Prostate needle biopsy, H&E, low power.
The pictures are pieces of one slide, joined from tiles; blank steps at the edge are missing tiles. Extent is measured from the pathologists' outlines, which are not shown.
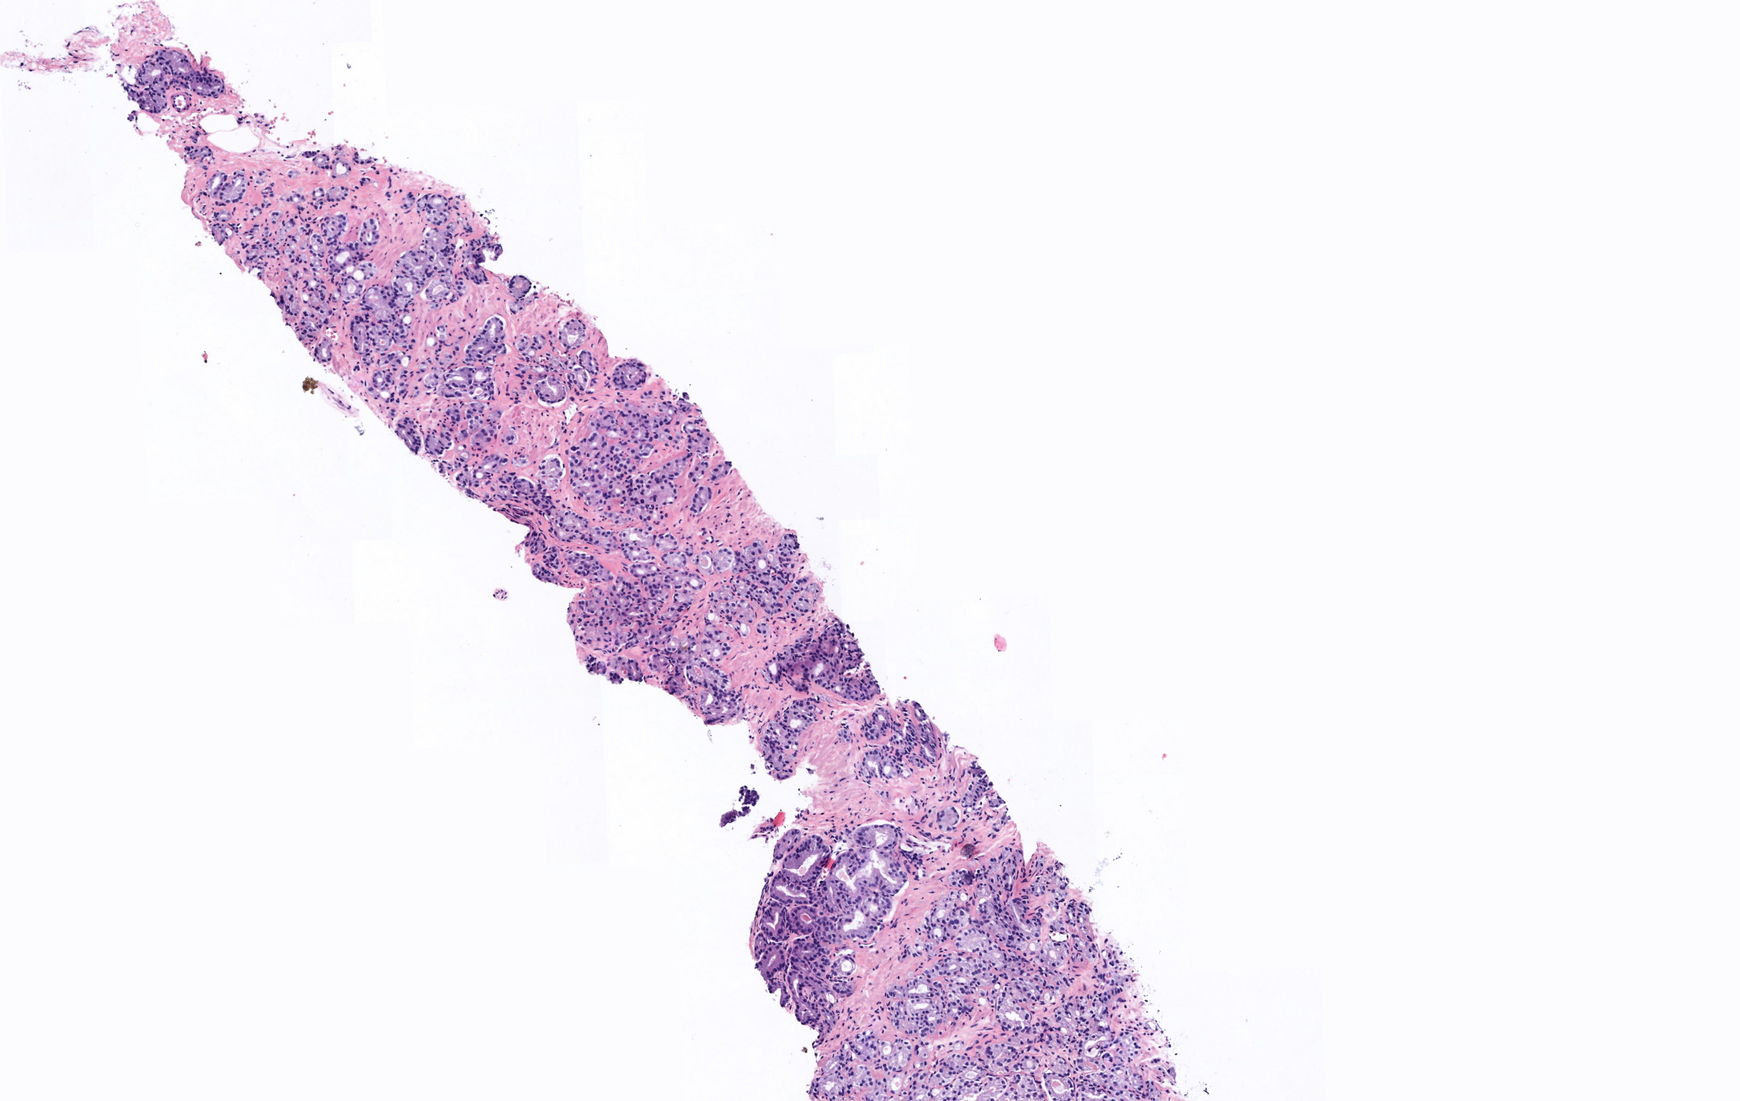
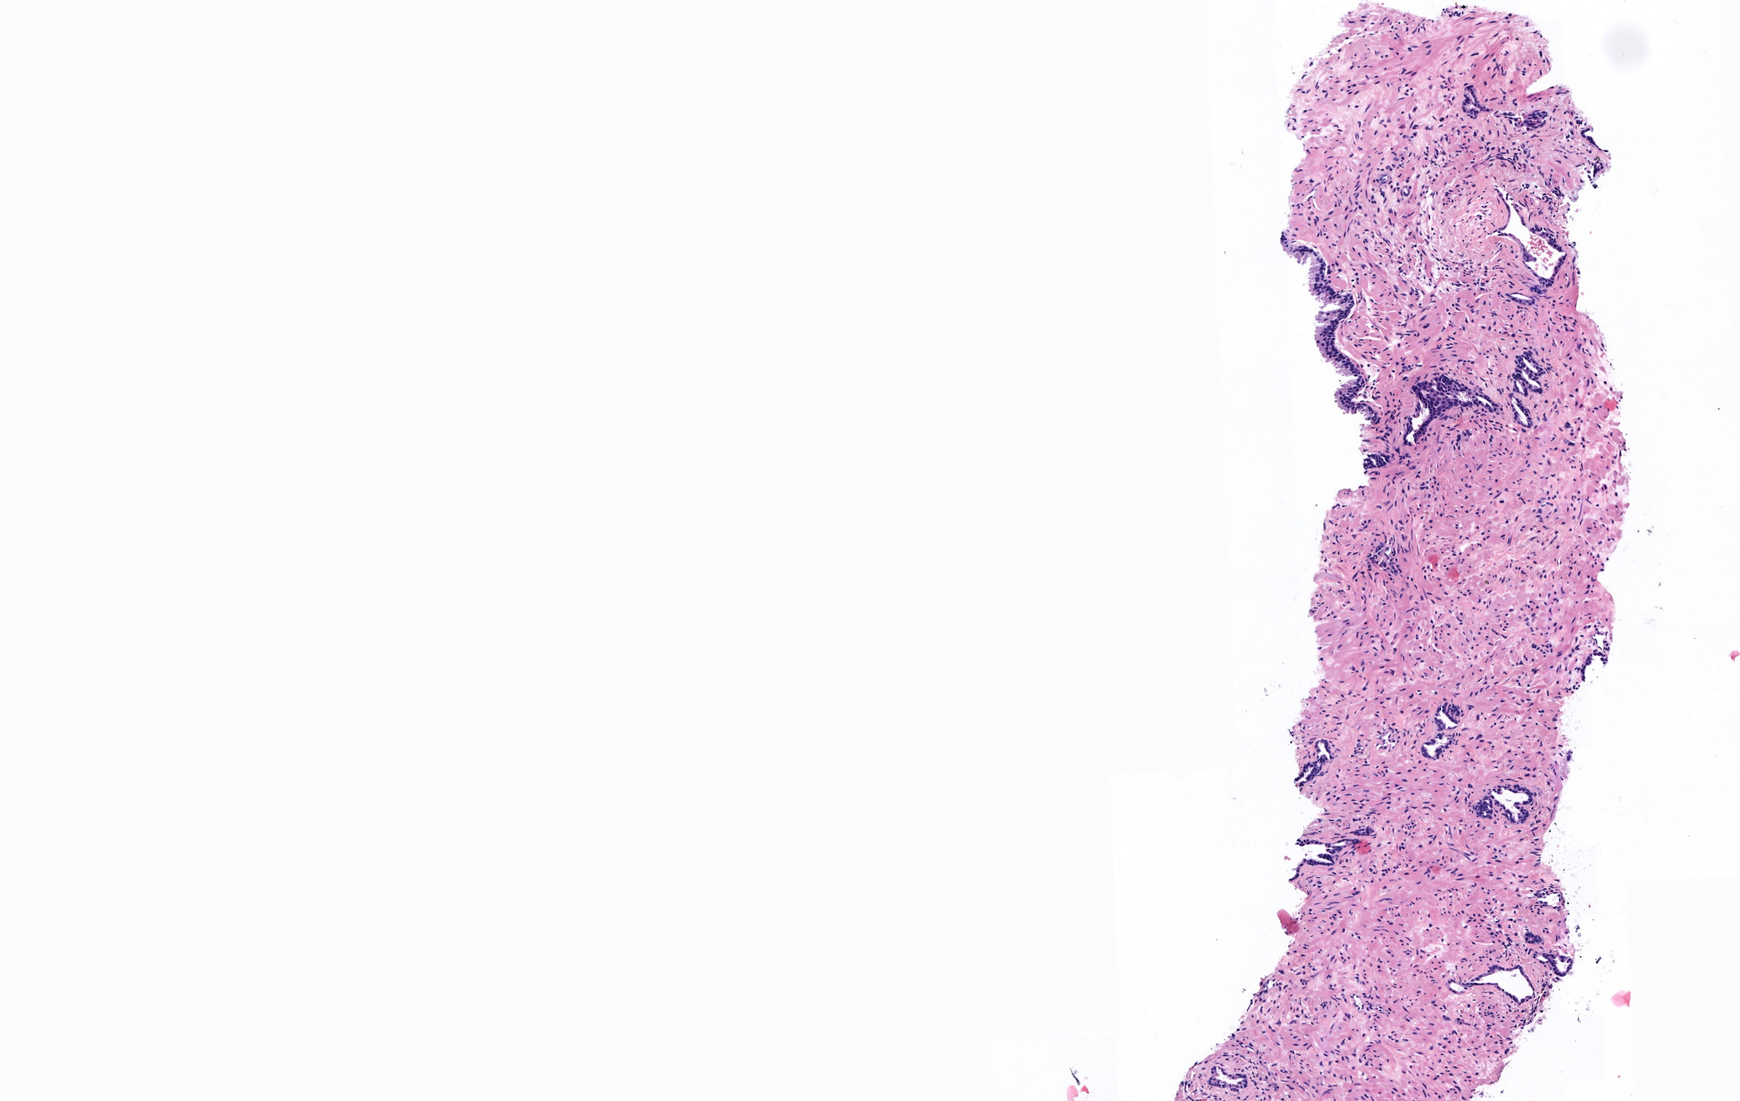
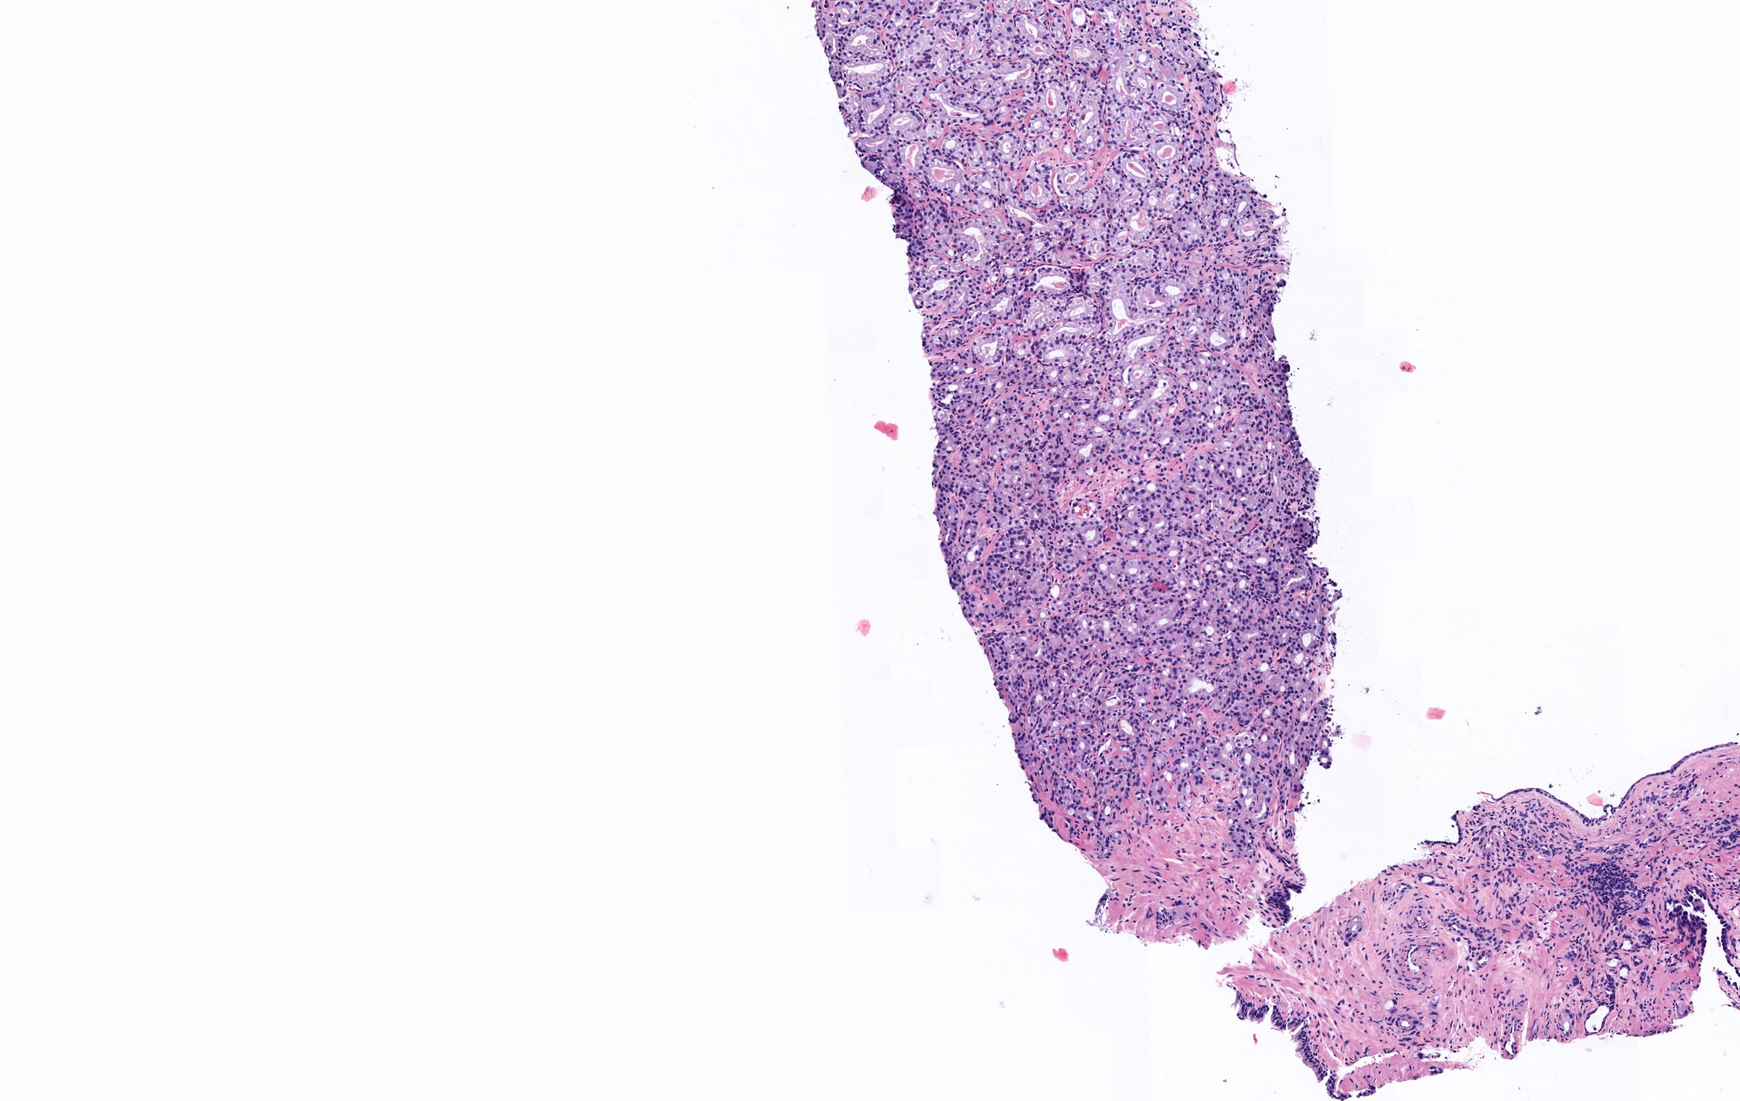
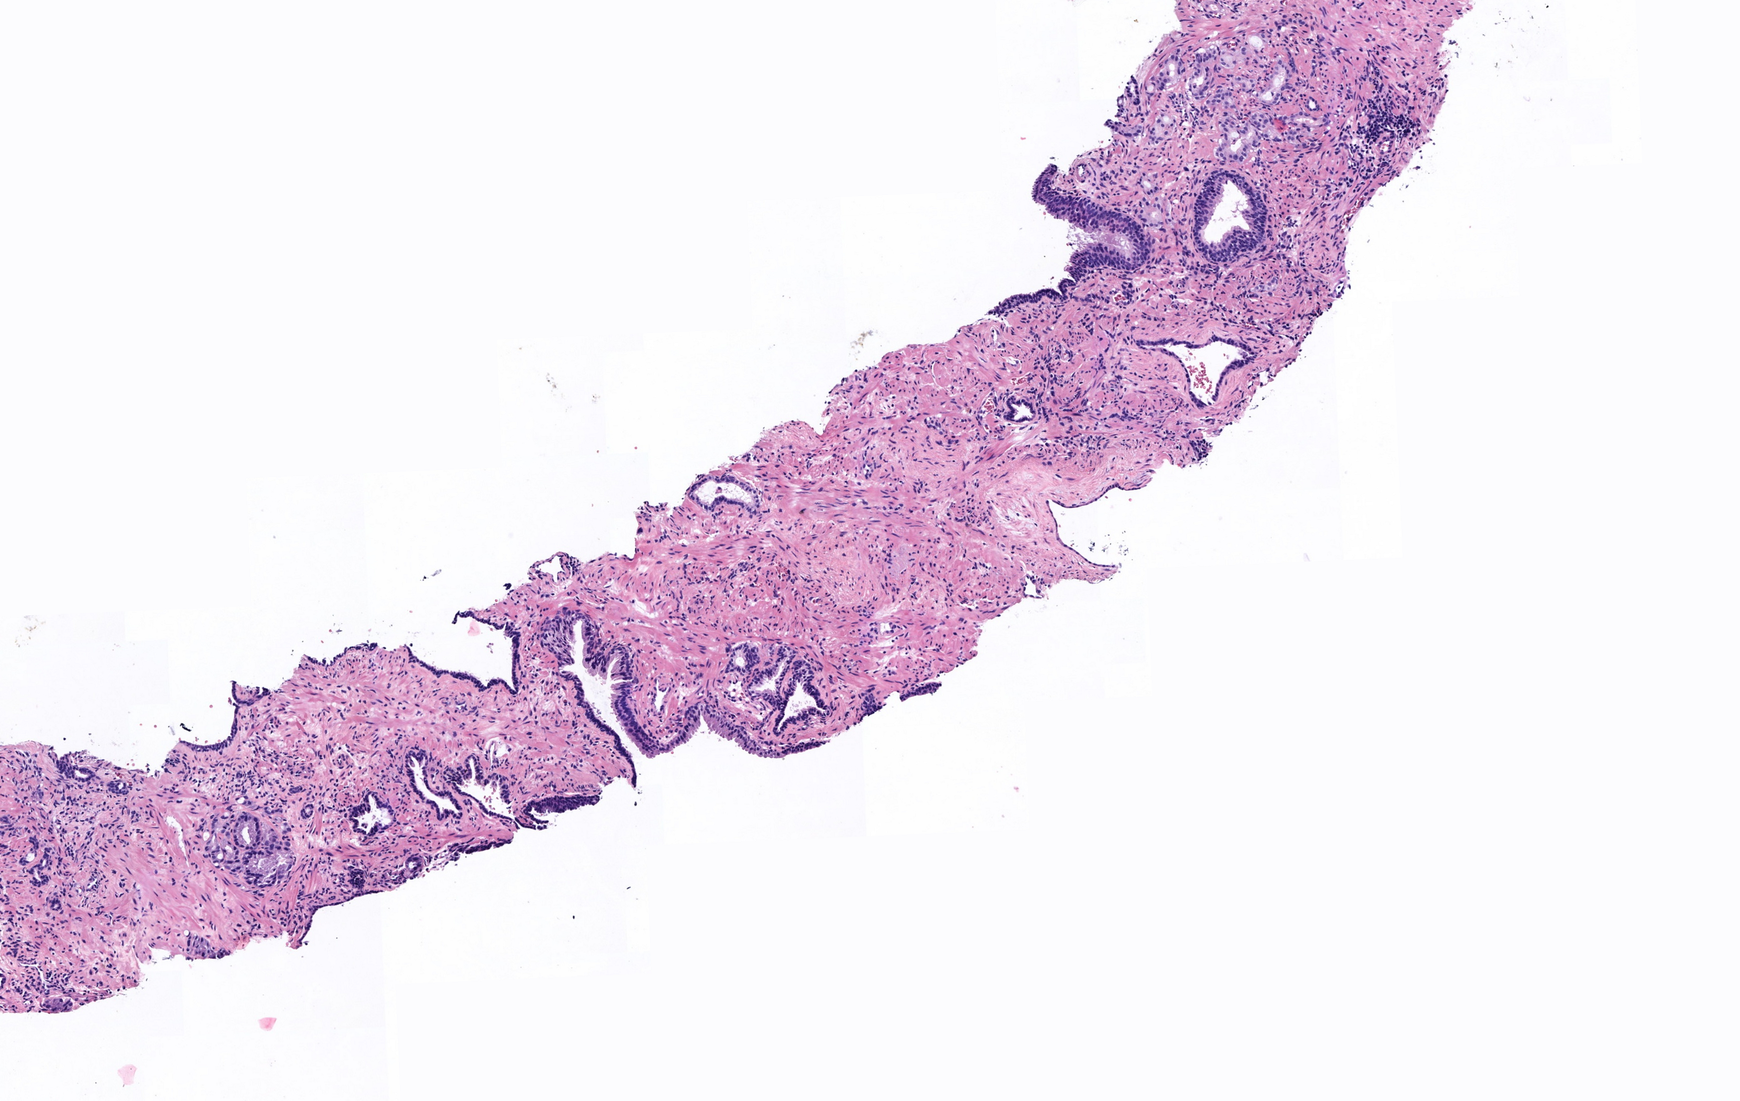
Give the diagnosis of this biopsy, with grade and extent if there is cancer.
Adenocarcinoma of the prostate, Gleason score 4+4=8, grade group 4.
Carcinoma involves about 35% of the tissue.